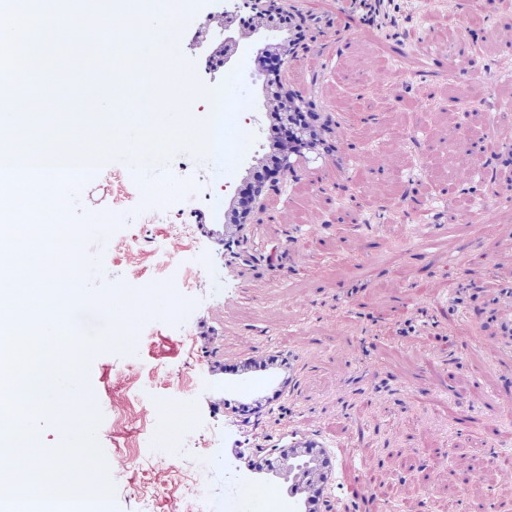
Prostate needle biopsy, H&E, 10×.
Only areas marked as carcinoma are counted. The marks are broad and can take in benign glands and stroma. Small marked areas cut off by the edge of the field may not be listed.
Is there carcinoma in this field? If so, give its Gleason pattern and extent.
No carcinoma. Benign prostate.